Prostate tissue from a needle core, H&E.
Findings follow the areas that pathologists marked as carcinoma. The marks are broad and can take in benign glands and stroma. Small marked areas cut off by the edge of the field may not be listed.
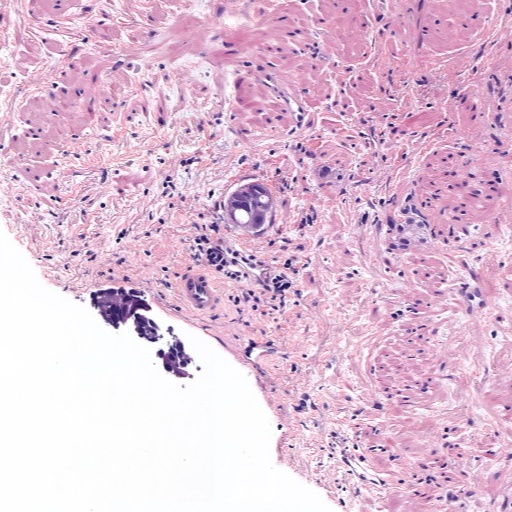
Adenocarcinoma of the prostate, Gleason pattern 4 in under 5% of the tissue.